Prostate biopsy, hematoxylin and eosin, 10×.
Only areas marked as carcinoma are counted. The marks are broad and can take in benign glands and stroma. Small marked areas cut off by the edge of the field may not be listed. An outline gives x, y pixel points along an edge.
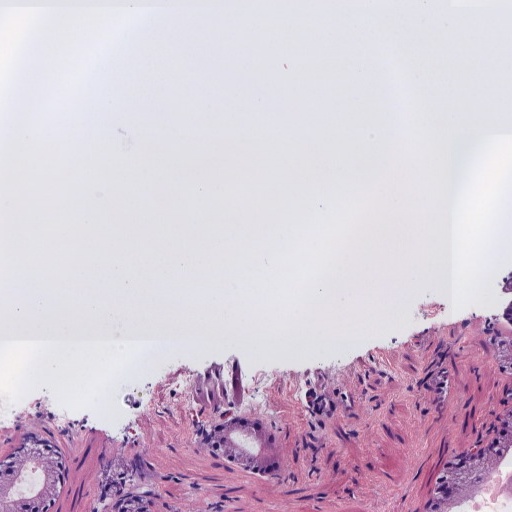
Prostatic adenocarcinoma, Gleason pattern 4 in about 30% and pattern 3 in about 10% of the tissue.
Pattern 4:
295,452 265,421 227,419 204,431 212,464 150,451 122,455 88,493 83,511 242,511 248,497 291,468
510,335 471,332 473,356 485,375 501,385 502,398 479,430 432,463 415,491 413,511 488,511 489,506 511,511
Pattern 3:
11,435 0,446 0,511 60,511 79,459 75,465 72,444 63,435 46,429